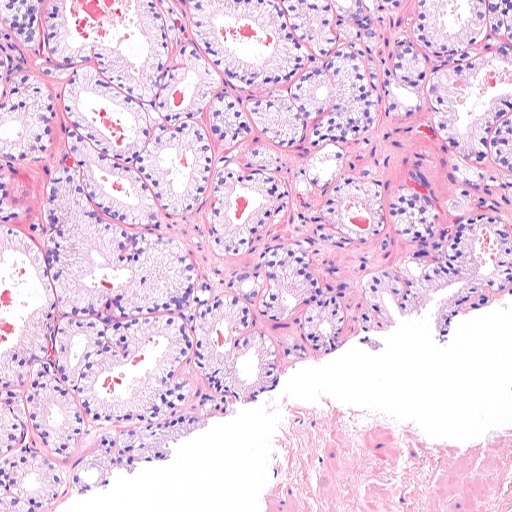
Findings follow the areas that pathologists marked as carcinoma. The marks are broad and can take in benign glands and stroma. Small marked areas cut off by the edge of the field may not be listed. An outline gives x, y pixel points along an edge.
H&E section of a prostate core biopsy.
Adenocarcinoma of the prostate, Gleason pattern 3 in about 85% of the tissue.
Pattern 3:
(0, 511) (42, 511) (86, 443) (193, 390) (253, 402) (455, 221) (511, 226) (511, 0) (455, 30) (429, 0) (0, 0) (0, 121) (35, 119) (0, 145) (0, 232) (46, 292) (9, 320) (0, 286)